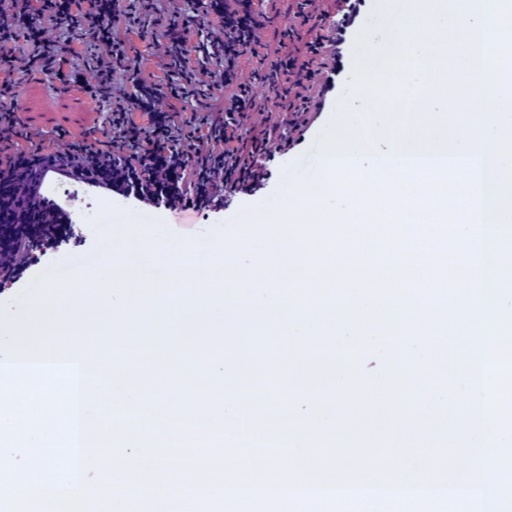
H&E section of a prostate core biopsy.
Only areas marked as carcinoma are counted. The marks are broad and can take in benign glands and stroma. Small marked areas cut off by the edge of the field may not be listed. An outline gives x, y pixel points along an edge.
Adenocarcinoma, Gleason pattern 5 in nearly all of the tissue.
Pattern 5:
0,284 88,242 88,190 184,219 270,176 324,114 368,0 0,0